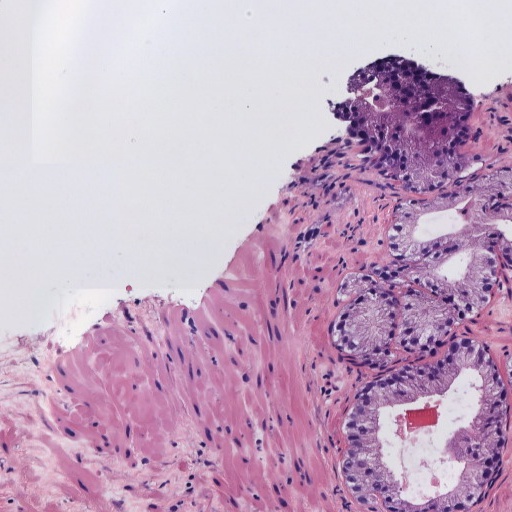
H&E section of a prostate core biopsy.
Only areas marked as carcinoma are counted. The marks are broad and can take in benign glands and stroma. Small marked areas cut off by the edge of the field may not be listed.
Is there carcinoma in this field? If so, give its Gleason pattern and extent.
Yes: adenocarcinoma, Gleason pattern 3.
Pattern 3 in about 40% of the tissue.